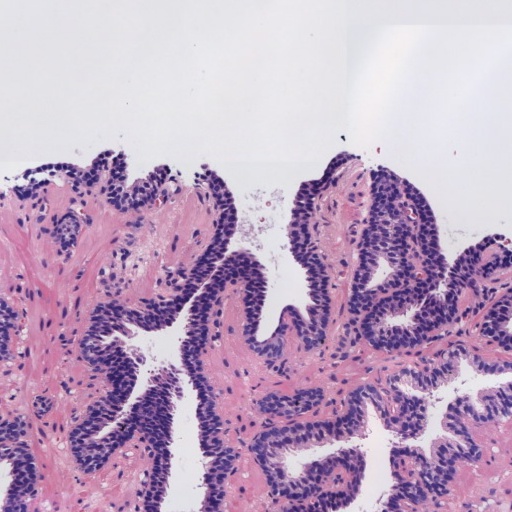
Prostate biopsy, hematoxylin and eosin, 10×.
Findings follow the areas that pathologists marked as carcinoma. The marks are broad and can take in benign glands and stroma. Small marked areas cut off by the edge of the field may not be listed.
No carcinoma. Benign prostate.